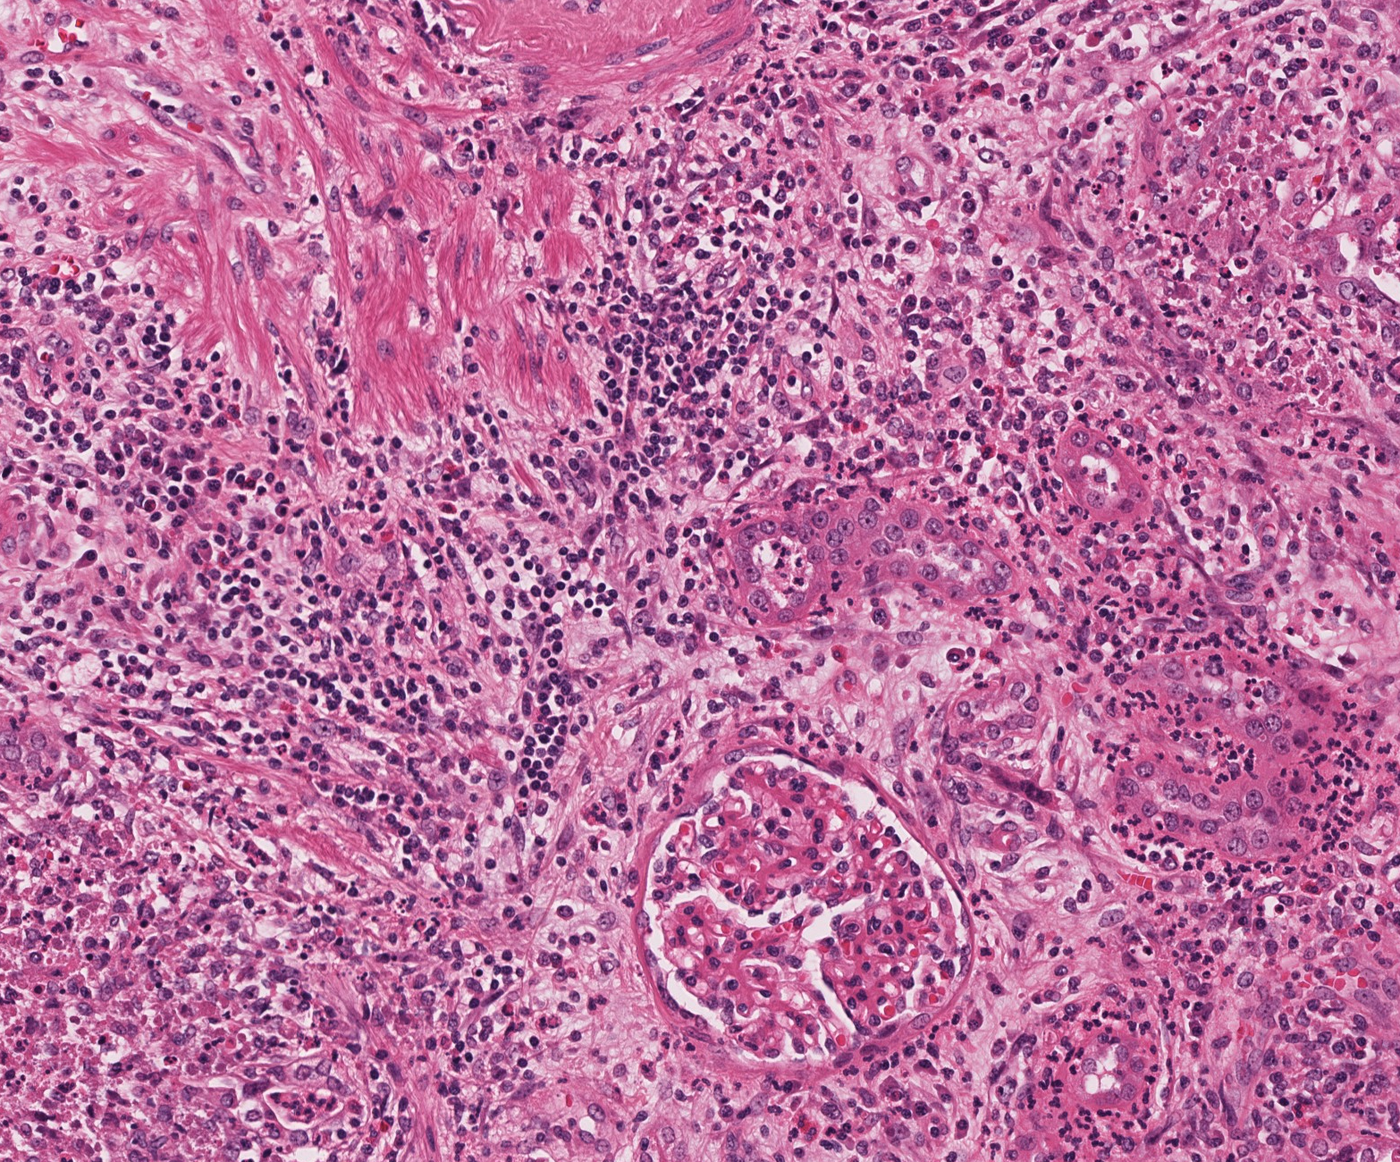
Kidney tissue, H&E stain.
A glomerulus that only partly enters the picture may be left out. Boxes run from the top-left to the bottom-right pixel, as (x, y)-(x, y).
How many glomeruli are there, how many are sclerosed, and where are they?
One non-sclerosed glomerulus.
Non-sclerosed:
- (630, 741)-(978, 1103)